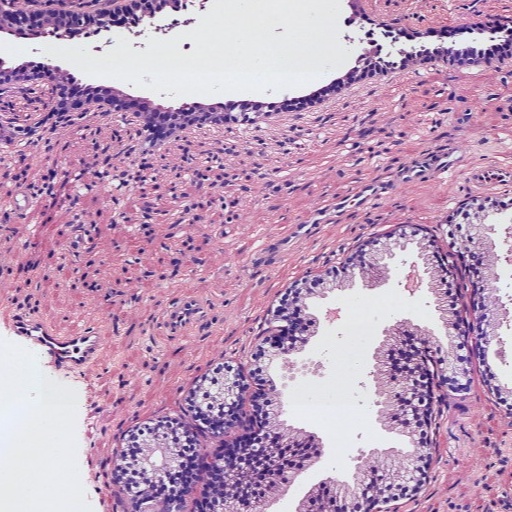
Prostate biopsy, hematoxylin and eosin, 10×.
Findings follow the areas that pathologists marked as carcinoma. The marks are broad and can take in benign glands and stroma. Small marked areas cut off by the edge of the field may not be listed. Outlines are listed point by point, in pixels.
No carcinoma. Benign prostate.